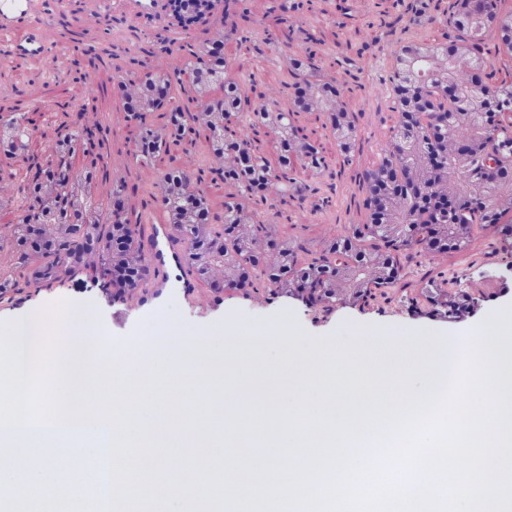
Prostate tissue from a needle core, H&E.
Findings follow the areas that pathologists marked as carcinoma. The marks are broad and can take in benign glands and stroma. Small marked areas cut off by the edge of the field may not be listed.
Adenocarcinoma, Gleason pattern 5 in about 45% and pattern 4 in about 25% of the tissue.